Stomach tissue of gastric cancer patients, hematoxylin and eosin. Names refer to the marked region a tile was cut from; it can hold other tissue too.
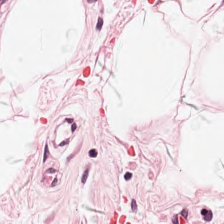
Adipose tissue.
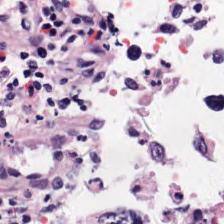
Debris.